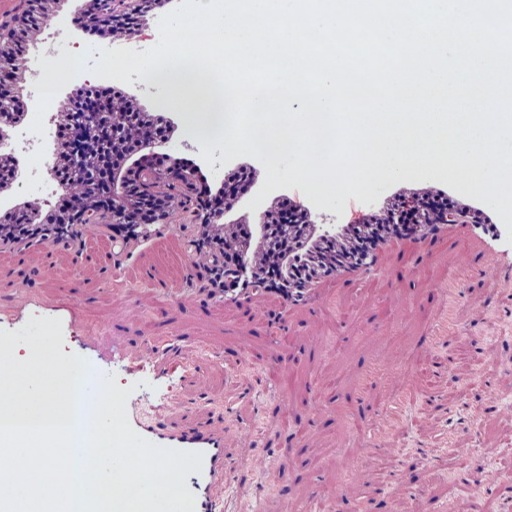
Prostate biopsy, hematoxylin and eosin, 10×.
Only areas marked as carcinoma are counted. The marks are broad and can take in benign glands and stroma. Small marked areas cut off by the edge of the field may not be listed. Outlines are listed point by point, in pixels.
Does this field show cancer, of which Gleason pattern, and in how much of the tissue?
Benign prostatic tissue; no carcinoma.